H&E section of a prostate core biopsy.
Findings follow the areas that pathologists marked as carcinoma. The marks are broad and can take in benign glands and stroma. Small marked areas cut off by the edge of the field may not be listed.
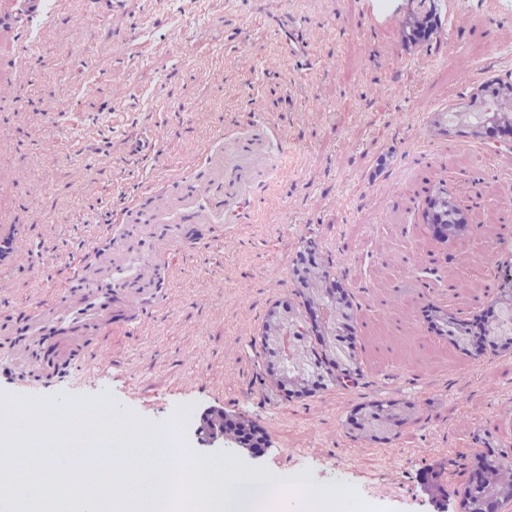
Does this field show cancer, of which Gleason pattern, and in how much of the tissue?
Yes: adenocarcinoma, Gleason pattern 3.
Pattern 3 in about 25% of the tissue.